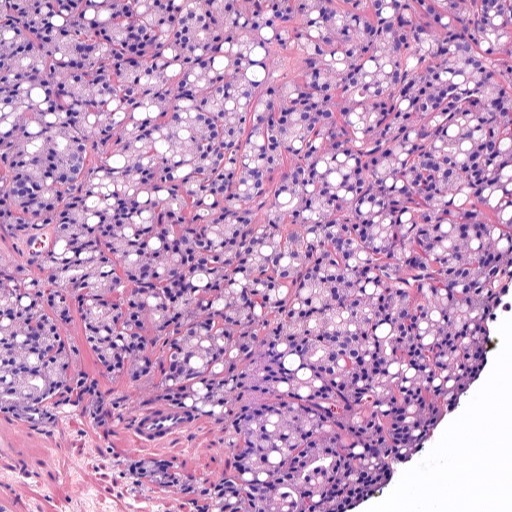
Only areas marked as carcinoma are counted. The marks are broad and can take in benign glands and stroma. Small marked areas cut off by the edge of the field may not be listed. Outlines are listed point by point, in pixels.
Prostate tissue from a needle core, H&E.
Adenocarcinoma, Gleason pattern 4 in nearly all of the tissue.
Pattern 4:
0,0 2,421 132,439 124,474 203,511 371,487 448,407 507,275 511,0